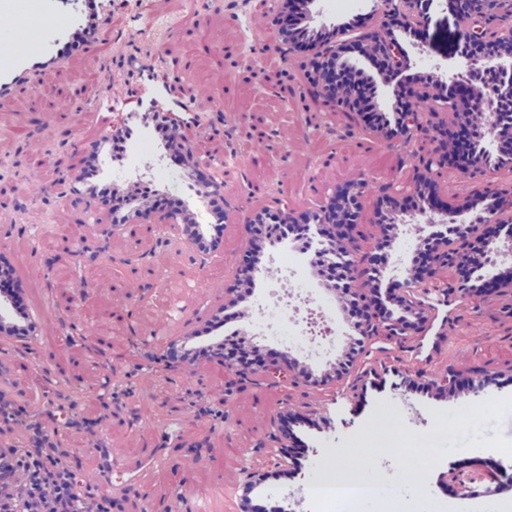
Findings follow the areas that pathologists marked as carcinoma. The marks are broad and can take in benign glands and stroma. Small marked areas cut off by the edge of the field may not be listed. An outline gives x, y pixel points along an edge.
Prostate needle biopsy, H&E, 10×.
No carcinoma. Benign prostate.